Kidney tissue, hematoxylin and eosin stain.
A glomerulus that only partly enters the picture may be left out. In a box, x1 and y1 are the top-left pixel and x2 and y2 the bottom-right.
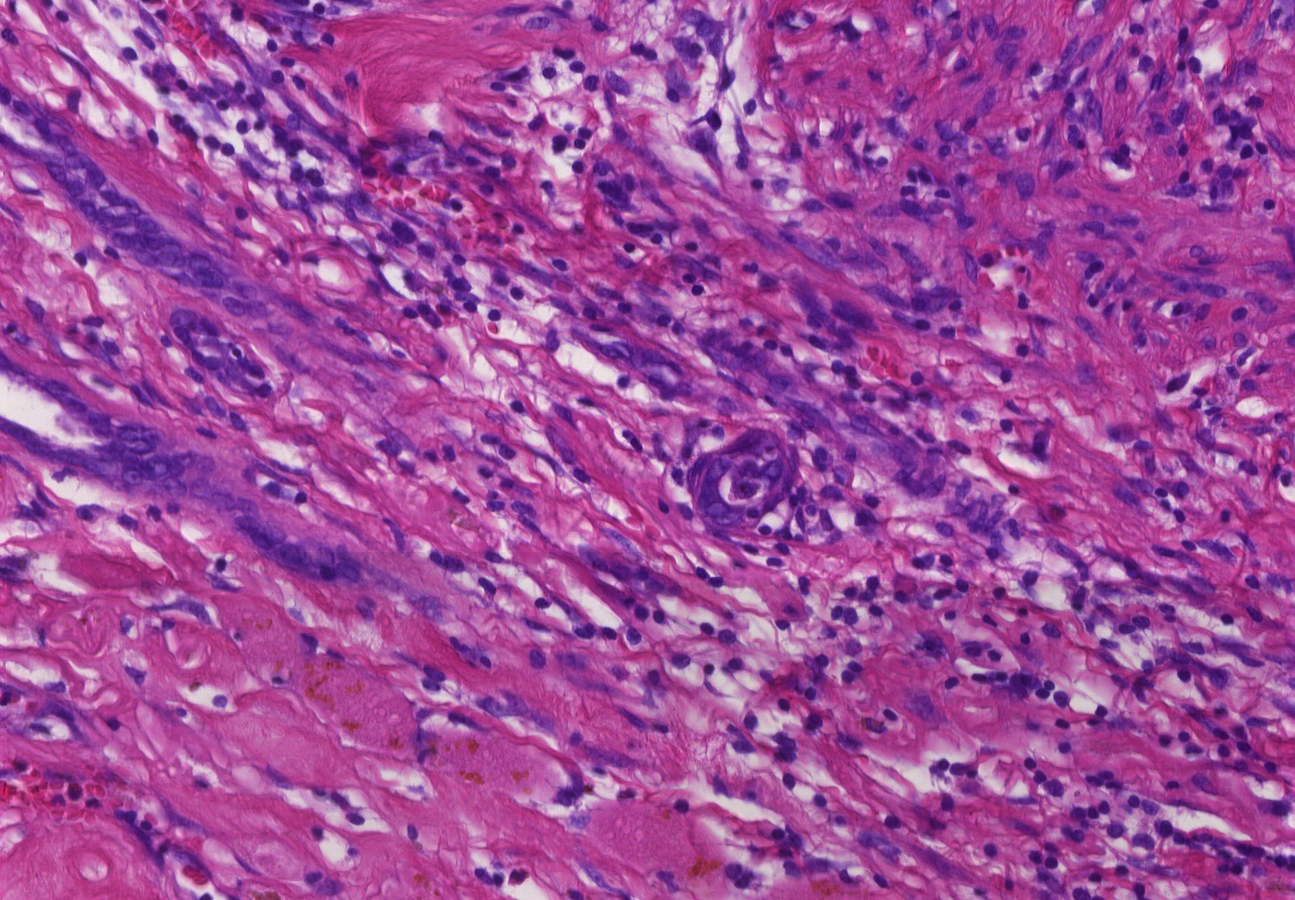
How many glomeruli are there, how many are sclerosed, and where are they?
No glomeruli in this field.